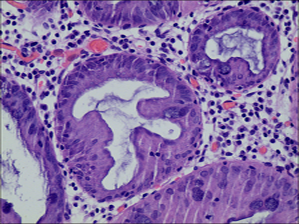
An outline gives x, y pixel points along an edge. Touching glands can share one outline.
Colorectal biopsy, H&E, 400×.
Impression: serrated adenoma.
Glands:
(0, 73) (0, 223) (61, 223) (63, 177) (25, 87)
(27, 10) (36, 15) (41, 15) (46, 10) (54, 7) (58, 0) (27, 0)
(157, 61) (97, 56) (61, 82) (55, 131) (69, 173) (98, 201) (148, 187) (198, 152) (200, 107) (186, 83)
(81, 0) (91, 20) (122, 28) (176, 19) (181, 0)
(298, 174) (256, 159) (212, 163) (109, 223) (298, 223)
(228, 6) (190, 33) (188, 56) (199, 75) (217, 87) (241, 92) (264, 80) (279, 57) (275, 24) (264, 12)